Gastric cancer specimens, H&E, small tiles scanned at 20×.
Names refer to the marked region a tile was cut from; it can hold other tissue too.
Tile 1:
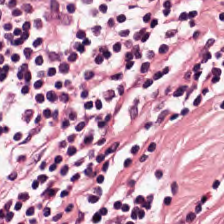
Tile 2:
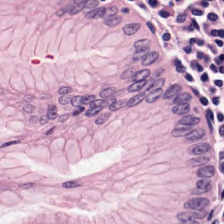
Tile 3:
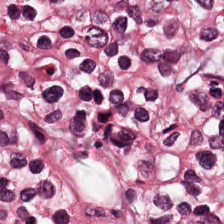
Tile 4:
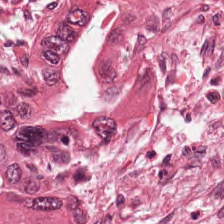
Tile 1: lymphocyte aggregate.
Tile 2: normal gastric mucosa.
Tile 3: tumor epithelium.
Tile 4: tumor epithelium.